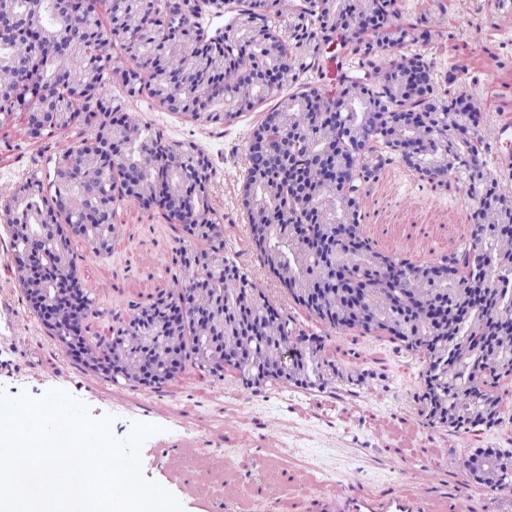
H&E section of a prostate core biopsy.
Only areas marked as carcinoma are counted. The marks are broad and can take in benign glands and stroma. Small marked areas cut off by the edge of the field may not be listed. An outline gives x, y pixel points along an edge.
Prostatic adenocarcinoma, Gleason pattern 4 in nearly all of the tissue.
Pattern 4:
(0, 0) (0, 363) (213, 425) (324, 421) (511, 511) (511, 0)